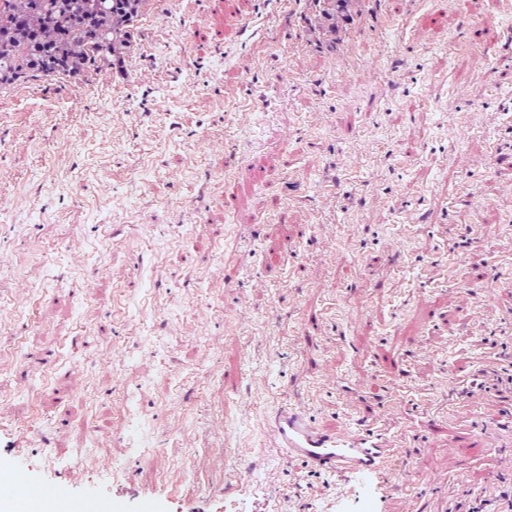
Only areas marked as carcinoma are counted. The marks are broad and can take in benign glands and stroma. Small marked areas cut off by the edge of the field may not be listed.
Prostate needle biopsy, H&E, 10×.
Adenocarcinoma, Gleason pattern 5 in about 5% of the tissue.